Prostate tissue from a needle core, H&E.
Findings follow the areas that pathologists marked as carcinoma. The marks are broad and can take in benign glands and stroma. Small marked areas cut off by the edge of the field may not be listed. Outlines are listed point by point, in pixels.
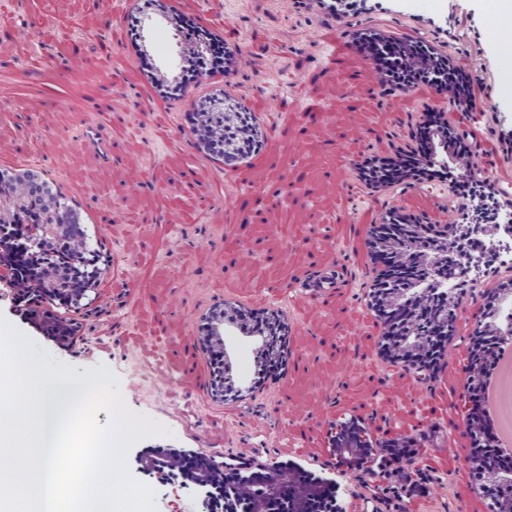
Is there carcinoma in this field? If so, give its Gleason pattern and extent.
Yes: prostatic adenocarcinoma, Gleason pattern 3.
Pattern 3 in about 20% of the tissue.
Pattern 3:
0,164 0,290 7,305 78,317 107,299 124,301 109,289 110,251 94,213 42,169 21,160
128,0 122,10 122,24 138,76 162,104 177,103 195,91 187,101 187,129 203,155 220,164 230,177 238,221 235,301 218,302 192,324 182,324 157,311 156,317 183,340 197,358 207,402 212,409 229,414 249,409 264,398 279,404 281,398 272,385 280,379 292,358 294,324 282,308 250,301 244,279 247,242 244,179 251,161 264,146 267,130 246,98 223,93 209,81 230,76 236,69 237,57 228,39 168,0
299,416 298,420 314,432 325,446 328,457 343,471 351,475 366,475 374,466 377,450 355,416 339,415 330,424 314,423 302,415